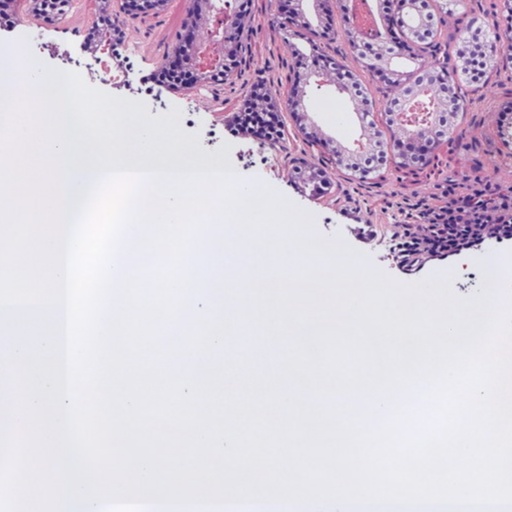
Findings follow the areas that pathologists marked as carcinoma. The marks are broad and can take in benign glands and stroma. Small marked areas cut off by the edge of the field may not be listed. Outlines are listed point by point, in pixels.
Prostate needle biopsy, H&E, 10×.
Diagnosis: adenocarcinoma
Gleason pattern 3: about 55% of the tissue
Pattern 3:
156,69 169,99 229,76 248,87 230,126 278,158 307,199 325,190 325,167 366,183 395,164 407,174 433,165 493,81 504,102 498,146 511,161 511,0 189,0; excluding 260,7 262,9 267,7 270,14 283,16 287,19 277,31 282,42 291,50 296,65 294,93 296,95 297,134 305,139 311,152 321,163 320,165 312,162 305,153 289,153 286,150 284,138 287,135 288,128 270,90 256,81 255,73 245,82 240,74 245,62 250,57 255,42 252,27 254,13